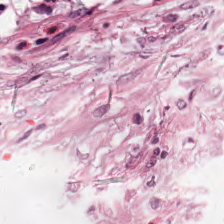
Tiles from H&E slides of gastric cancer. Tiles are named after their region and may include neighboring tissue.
Tissue class: stroma.
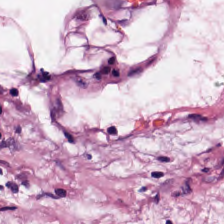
Tissue class: mucin.
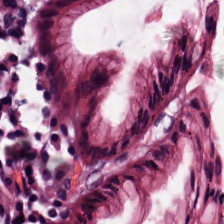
Tissue class: tumor epithelium.
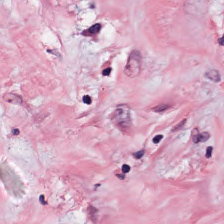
Tissue class: stroma.
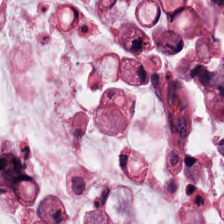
Tissue class: tumor epithelium.
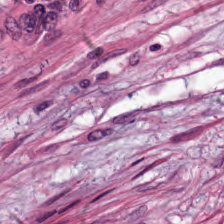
Tissue class: stroma.
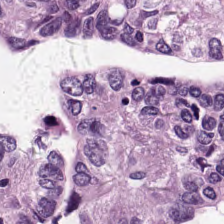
Tissue class: tumor epithelium.
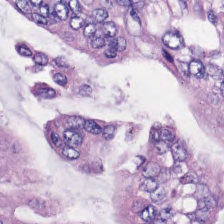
Tissue class: tumor epithelium.